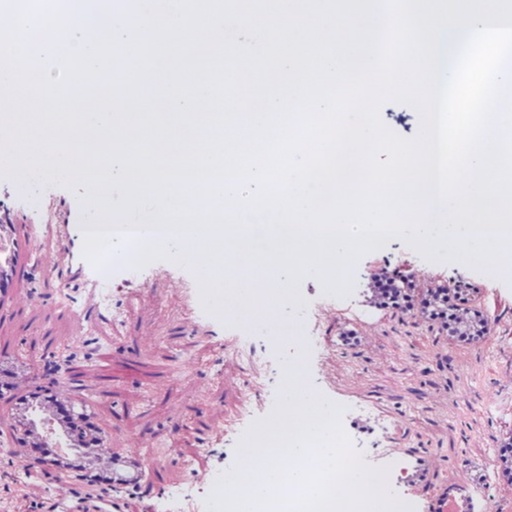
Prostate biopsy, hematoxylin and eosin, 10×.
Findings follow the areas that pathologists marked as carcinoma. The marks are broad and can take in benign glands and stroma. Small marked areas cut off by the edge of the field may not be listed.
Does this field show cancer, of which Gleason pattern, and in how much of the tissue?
Yes: adenocarcinoma of the prostate, Gleason pattern 4.
Pattern 4 in about 35% of the tissue.
Cribriform pattern: absent.